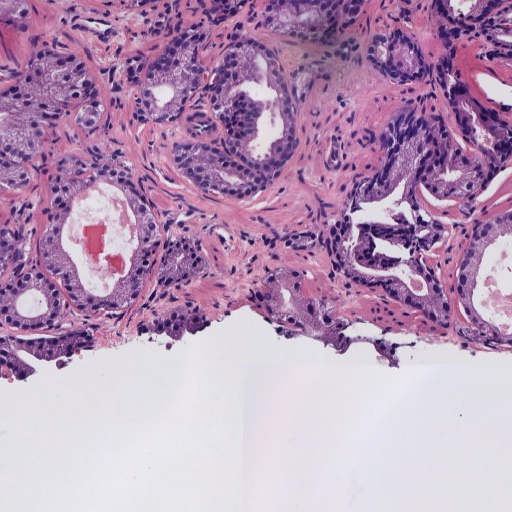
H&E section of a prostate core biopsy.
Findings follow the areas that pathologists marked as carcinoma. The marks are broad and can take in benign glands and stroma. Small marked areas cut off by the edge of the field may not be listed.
Adenocarcinoma, Gleason pattern 3 in about 80% of the tissue.